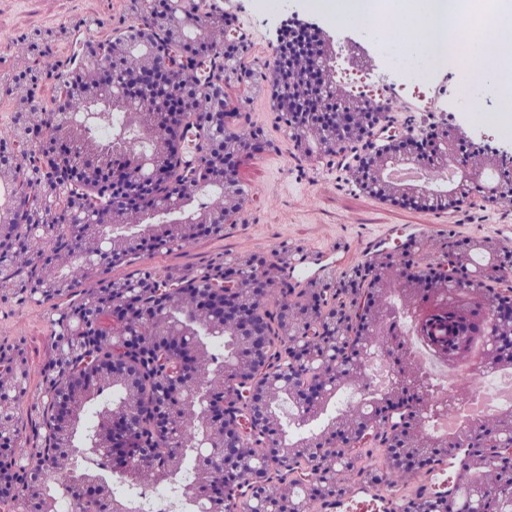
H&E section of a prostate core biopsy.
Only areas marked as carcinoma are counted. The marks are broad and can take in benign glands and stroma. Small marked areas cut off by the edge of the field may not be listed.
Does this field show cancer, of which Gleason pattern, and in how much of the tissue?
Yes: adenocarcinoma of the prostate, Gleason pattern 4.
Pattern 4 in nearly all of the tissue.